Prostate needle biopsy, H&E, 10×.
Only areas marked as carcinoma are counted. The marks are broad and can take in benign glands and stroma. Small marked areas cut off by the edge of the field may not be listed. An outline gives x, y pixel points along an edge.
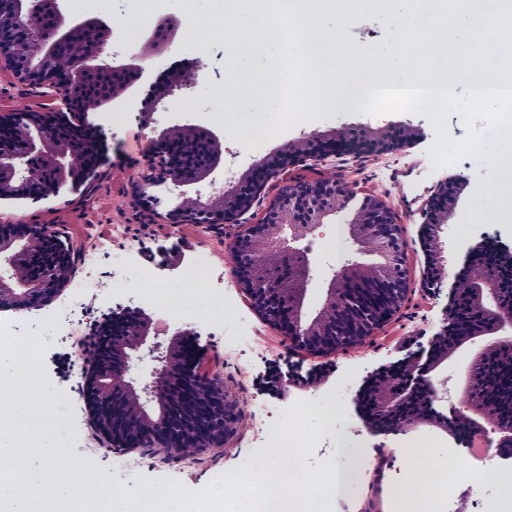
Benign prostatic tissue; no carcinoma.